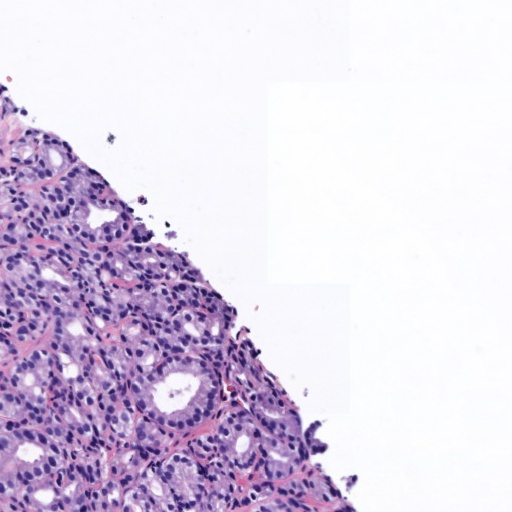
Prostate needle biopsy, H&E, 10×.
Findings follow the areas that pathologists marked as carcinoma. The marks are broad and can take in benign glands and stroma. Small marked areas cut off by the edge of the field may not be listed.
Diagnosis: prostatic adenocarcinoma
Gleason pattern 4: about 75% of the tissue
Cribriform pattern: absent.